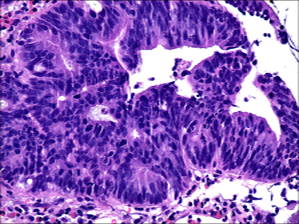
H&E section of a colorectal biopsy at high power.
Diagnosis: adenocarcinoma.